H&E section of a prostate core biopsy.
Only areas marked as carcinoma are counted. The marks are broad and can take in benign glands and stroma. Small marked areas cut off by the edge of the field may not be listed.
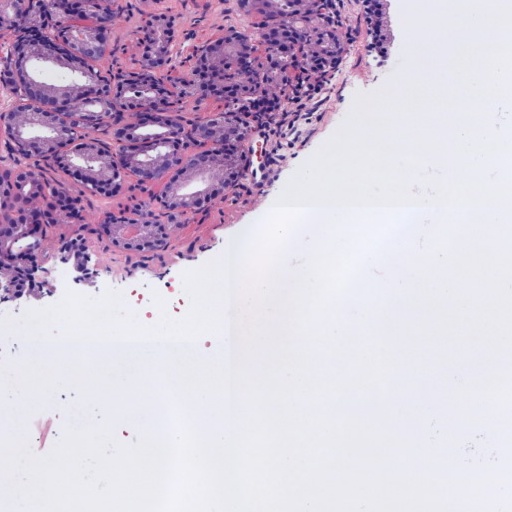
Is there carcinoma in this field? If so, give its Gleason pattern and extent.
Yes: adenocarcinoma of the prostate, Gleason pattern 3.
Pattern 3 in about 90% of the tissue.